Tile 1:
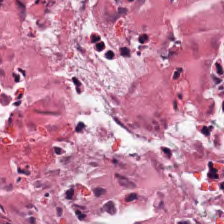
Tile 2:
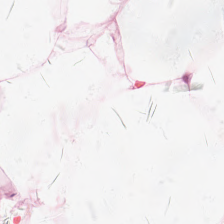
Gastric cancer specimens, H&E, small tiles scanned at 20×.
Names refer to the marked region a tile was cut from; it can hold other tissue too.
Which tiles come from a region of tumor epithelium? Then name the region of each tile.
None of them.
Tile 1: debris.
Tile 2: adipose tissue.